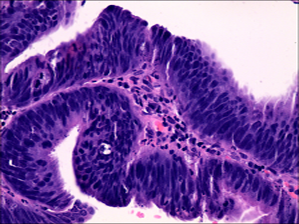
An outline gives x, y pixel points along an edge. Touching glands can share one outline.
Colorectal biopsy, H&E, 400×.
Impression: colorectal adenocarcinoma.
Tumor epithelium:
(0, 0) (0, 110) (147, 65) (186, 124) (213, 140) (225, 139) (280, 173) (298, 175) (298, 89) (264, 107) (241, 91) (232, 72) (220, 65) (204, 42) (175, 36) (156, 24) (148, 28) (145, 20) (115, 5) (106, 7) (75, 39) (5, 72) (4, 67) (30, 43) (73, 21) (75, 0)
(0, 129) (0, 174) (21, 195) (58, 209) (73, 198) (63, 188) (49, 153) (77, 126) (72, 153) (76, 182) (107, 205) (125, 206) (133, 198) (141, 206) (155, 204) (182, 220) (204, 213) (220, 219) (230, 213) (235, 204) (230, 194) (271, 206) (279, 223) (298, 223) (298, 209) (283, 187) (234, 159) (206, 160) (198, 164) (196, 175) (169, 149) (158, 147) (131, 162) (130, 146) (141, 126) (127, 97) (116, 88) (92, 84) (13, 112)
(0, 195) (0, 223) (84, 223) (93, 212) (91, 207) (79, 200) (66, 211) (52, 212) (42, 206) (26, 206)